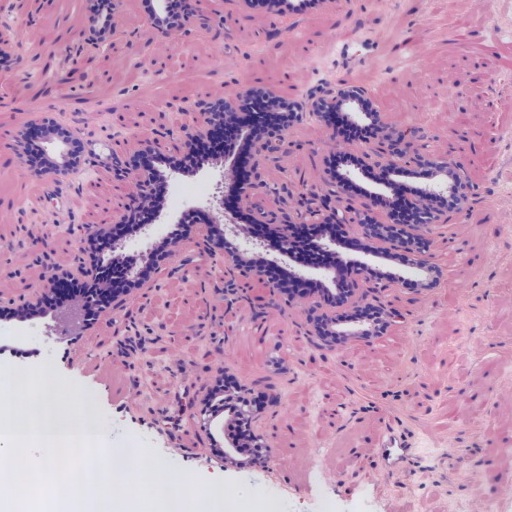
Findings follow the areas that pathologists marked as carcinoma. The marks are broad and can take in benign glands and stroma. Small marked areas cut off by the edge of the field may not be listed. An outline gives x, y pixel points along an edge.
H&E section of a prostate core biopsy.
No carcinoma. Benign prostate.